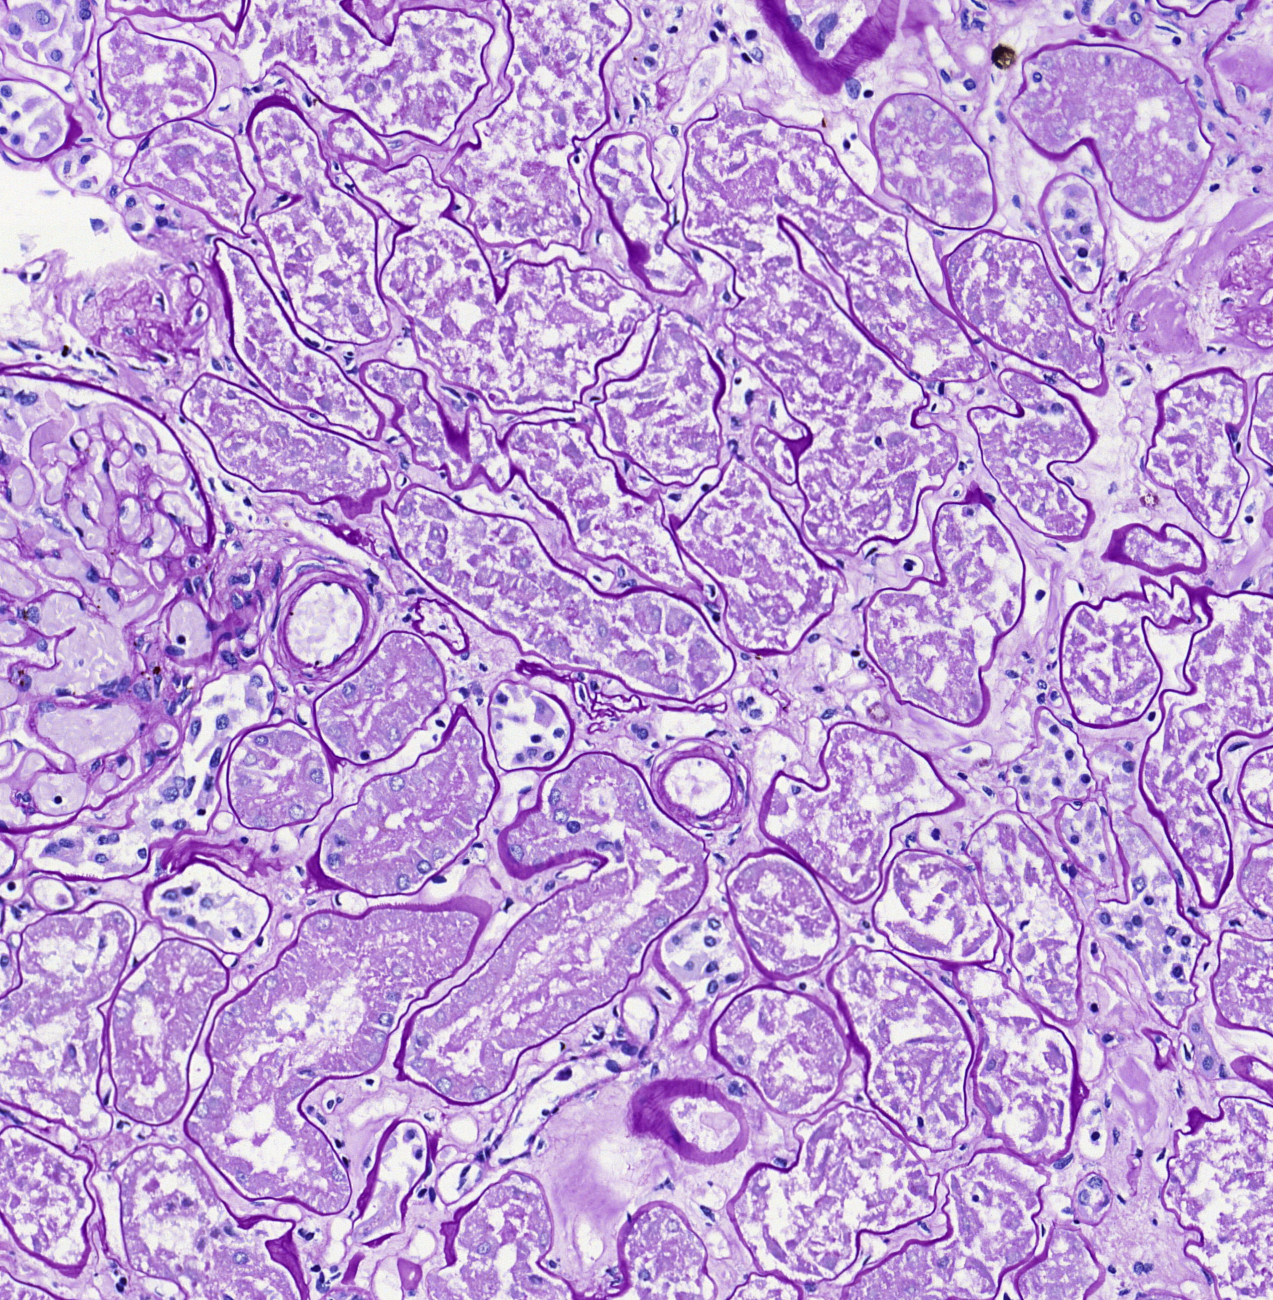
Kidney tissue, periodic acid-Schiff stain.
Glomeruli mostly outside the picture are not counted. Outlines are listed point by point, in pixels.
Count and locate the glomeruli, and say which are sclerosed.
One non-sclerosed glomerulus.
Non-sclerosed:
- (47, 381) (0, 385) (0, 809) (48, 808) (159, 752) (211, 635) (235, 515) (164, 411) (cut by the edge)